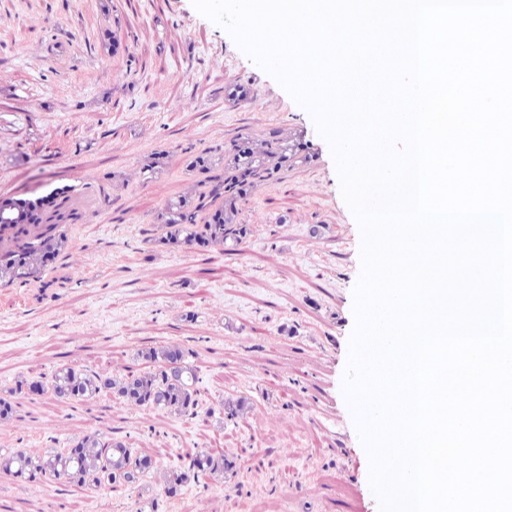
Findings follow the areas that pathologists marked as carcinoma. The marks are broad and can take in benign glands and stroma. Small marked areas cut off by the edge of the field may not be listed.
Prostate tissue from a needle core, H&E.
Diagnosis: adenocarcinoma of the prostate
Gleason pattern 4: about 5% of the tissue
Gleason pattern 5: about 5% of the tissue